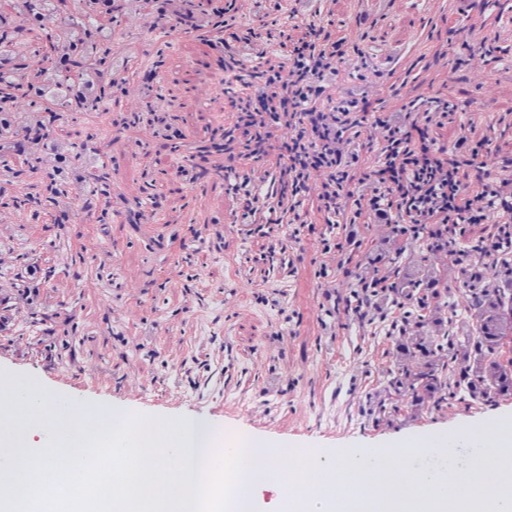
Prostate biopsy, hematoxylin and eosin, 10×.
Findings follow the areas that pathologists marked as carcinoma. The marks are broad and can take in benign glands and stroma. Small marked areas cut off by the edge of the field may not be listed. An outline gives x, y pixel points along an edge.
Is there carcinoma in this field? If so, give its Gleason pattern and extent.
Yes: adenocarcinoma of the prostate, Gleason pattern 5.
Pattern 5 in nearly all of the tissue.
Pattern 5:
0,0 0,321 28,358 169,411 511,394 511,0